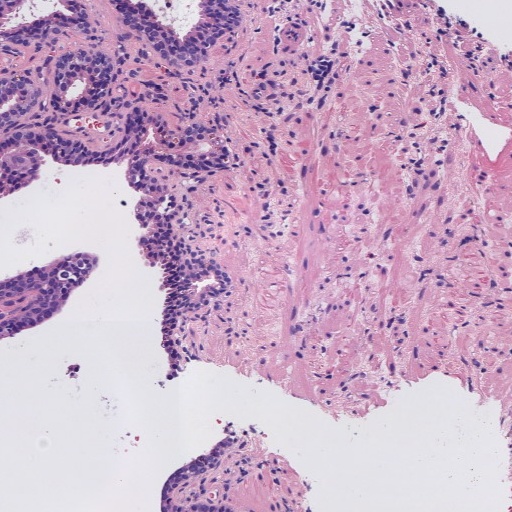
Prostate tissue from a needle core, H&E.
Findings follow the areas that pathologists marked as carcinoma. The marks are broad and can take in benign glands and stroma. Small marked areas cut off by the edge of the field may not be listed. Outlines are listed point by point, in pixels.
No carcinoma. Benign prostate.